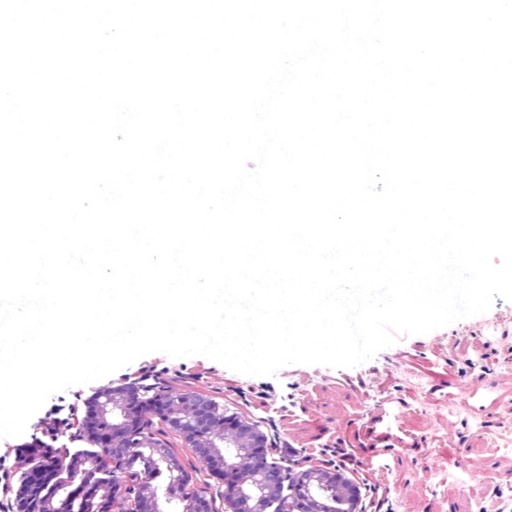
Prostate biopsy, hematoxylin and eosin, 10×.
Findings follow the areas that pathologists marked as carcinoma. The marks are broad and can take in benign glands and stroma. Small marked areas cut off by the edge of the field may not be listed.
Diagnosis: prostatic adenocarcinoma
Gleason pattern 3: about 20% of the tissue